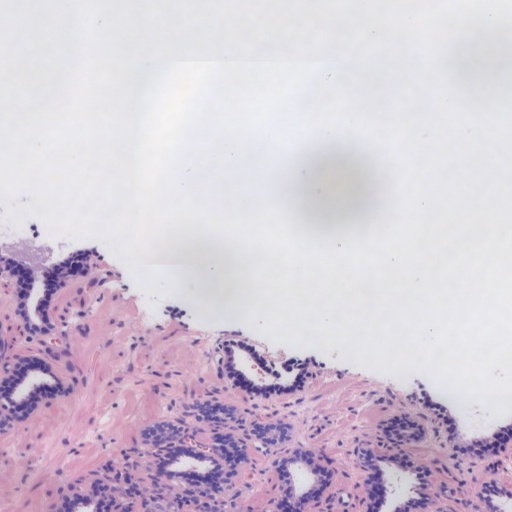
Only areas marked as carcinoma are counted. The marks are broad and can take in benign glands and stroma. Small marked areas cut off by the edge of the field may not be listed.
Prostate tissue from a needle core, H&E.
No carcinoma. Benign prostate.